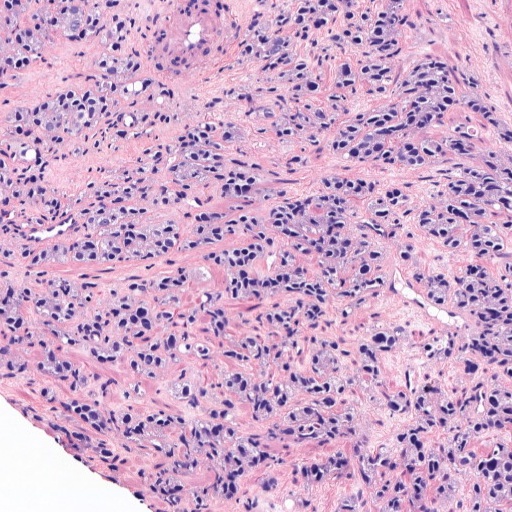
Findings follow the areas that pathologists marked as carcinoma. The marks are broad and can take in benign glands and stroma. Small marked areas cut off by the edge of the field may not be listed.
Prostate needle biopsy, H&E, 10×.
Adenocarcinoma of the prostate, Gleason pattern 5 in nearly all of the tissue.